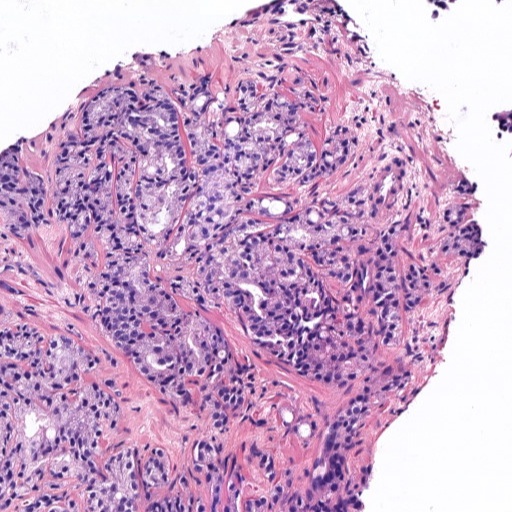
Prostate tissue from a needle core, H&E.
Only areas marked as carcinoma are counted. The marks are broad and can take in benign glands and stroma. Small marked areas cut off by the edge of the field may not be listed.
Prostatic adenocarcinoma, Gleason pattern 4 in about 60% of the tissue.